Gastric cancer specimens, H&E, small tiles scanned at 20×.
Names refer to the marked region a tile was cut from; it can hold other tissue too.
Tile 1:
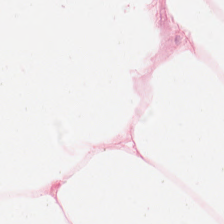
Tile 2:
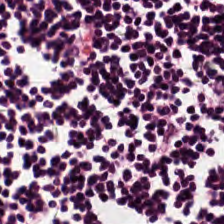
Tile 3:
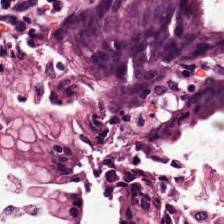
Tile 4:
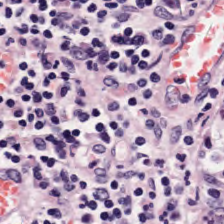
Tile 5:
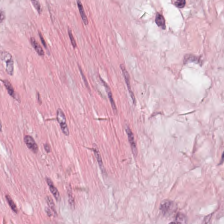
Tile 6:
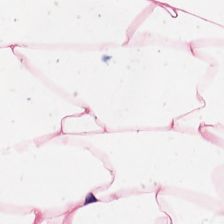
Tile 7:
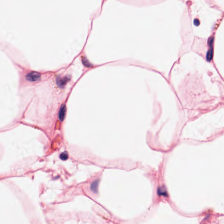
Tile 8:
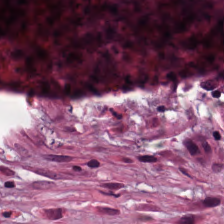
Tile 1: adipose tissue.
Tile 2: lymphocyte aggregate.
Tile 3: tumor epithelium.
Tile 4: lymphocyte aggregate.
Tile 5: smooth muscle.
Tile 6: adipose tissue.
Tile 7: adipose tissue.
Tile 8: debris.